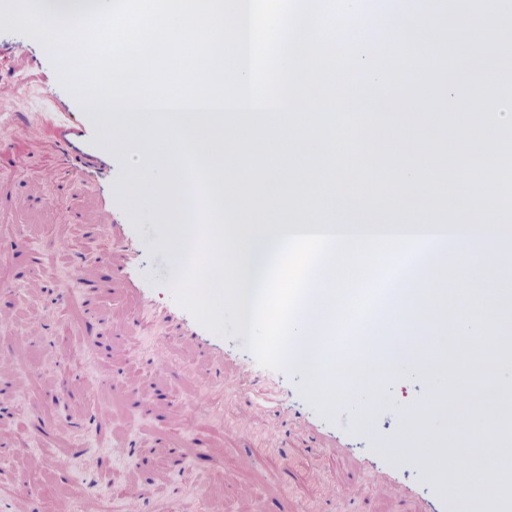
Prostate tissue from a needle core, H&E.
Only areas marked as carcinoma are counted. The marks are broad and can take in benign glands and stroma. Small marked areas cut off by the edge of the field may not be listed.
No carcinoma. Benign prostate.